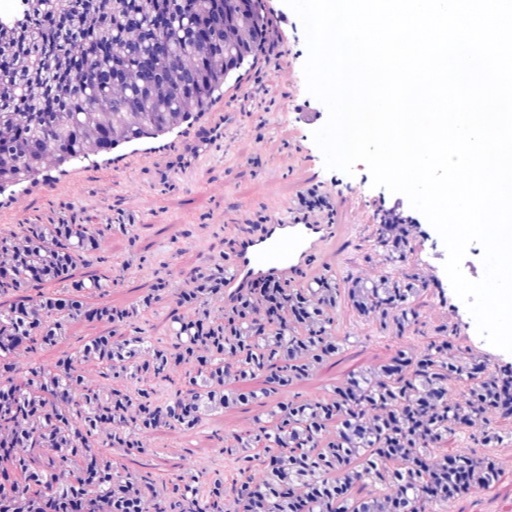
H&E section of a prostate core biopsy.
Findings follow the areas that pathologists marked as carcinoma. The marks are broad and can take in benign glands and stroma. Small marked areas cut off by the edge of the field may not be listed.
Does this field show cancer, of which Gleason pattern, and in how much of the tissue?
Yes: adenocarcinoma, Gleason pattern 5.
Pattern 5 in about 5% of the tissue.